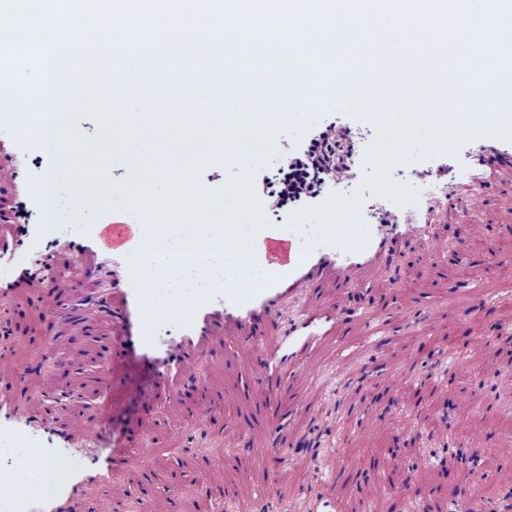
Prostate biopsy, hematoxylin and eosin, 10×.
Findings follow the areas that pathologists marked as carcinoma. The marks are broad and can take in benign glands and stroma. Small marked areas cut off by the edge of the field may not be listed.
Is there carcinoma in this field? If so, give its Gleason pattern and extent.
No carcinoma. Benign prostate.